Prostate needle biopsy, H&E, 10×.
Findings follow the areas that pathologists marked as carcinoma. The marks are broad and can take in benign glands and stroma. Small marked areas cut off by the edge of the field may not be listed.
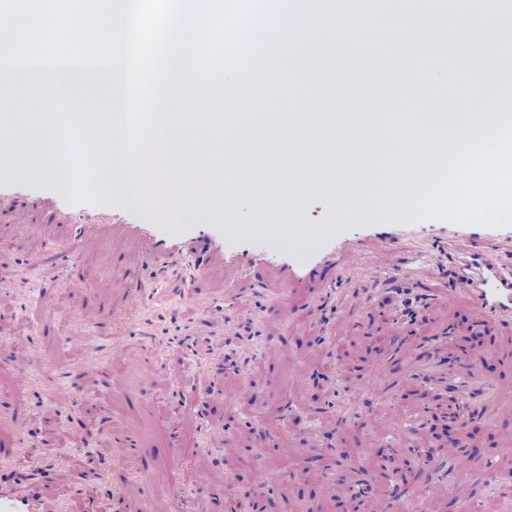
No carcinoma. Benign prostate.